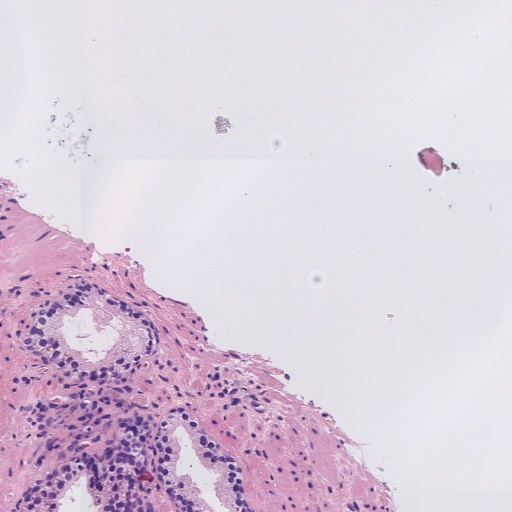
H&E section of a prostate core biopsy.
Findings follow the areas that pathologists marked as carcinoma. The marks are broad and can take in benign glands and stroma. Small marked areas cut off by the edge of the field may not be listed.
No carcinoma. Benign prostate.